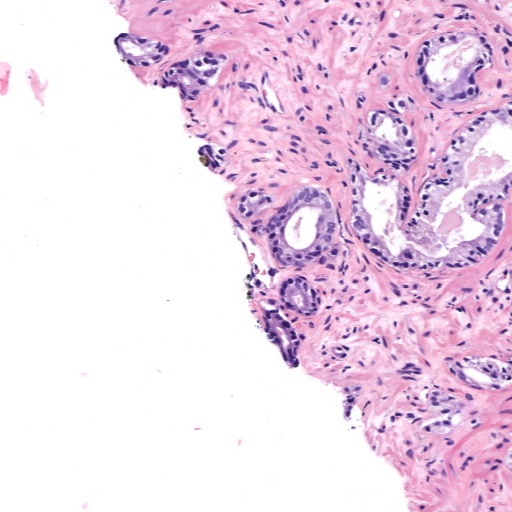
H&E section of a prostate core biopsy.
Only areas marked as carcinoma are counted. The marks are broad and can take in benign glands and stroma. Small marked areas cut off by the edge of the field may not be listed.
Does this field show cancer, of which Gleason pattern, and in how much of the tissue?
Yes: prostatic adenocarcinoma, Gleason pattern 3.
Pattern 3 in about 30% of the tissue.